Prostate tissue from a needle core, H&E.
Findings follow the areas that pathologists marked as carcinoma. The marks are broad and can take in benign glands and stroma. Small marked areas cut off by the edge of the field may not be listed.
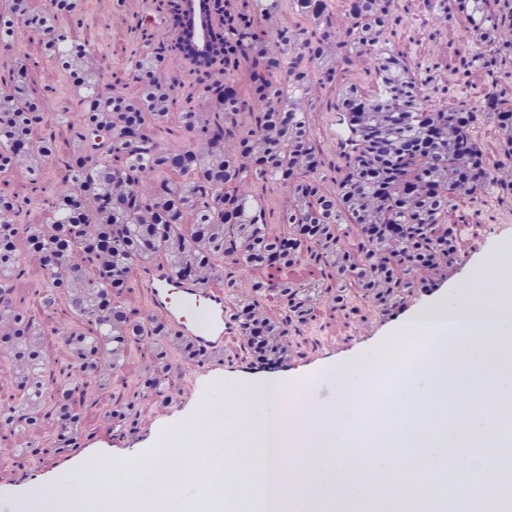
Adenocarcinoma of the prostate, Gleason pattern 5 in about 85% and pattern 4 in under 5% of the tissue.